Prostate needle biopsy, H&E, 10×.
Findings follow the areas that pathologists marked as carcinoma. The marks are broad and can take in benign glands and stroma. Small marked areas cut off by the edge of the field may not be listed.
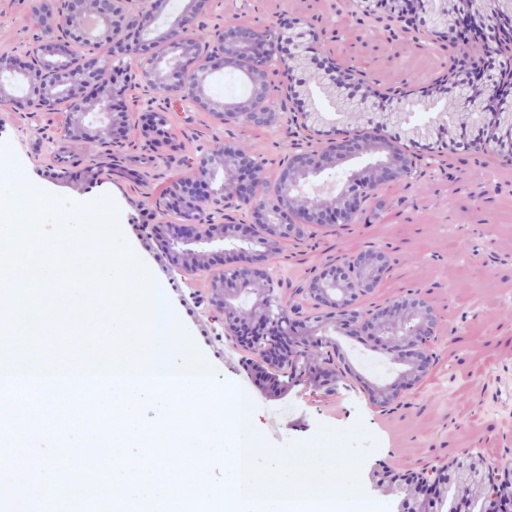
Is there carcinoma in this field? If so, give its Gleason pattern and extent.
Yes: adenocarcinoma, Gleason pattern 3.
Pattern 3 in about 50% of the tissue.